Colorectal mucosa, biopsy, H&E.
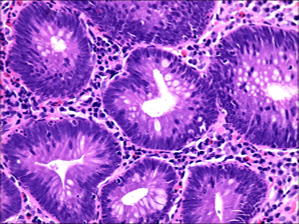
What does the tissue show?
Low-grade dysplasia (intraepithelial neoplasia).